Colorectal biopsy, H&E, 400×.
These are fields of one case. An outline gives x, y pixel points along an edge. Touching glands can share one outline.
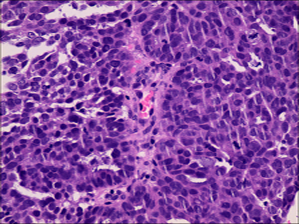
Tumor in the picture above:
0,0 0,223 287,223 298,0; excluding 135,26 151,58 180,65 161,96 158,119 166,136 155,143 157,163 151,176 155,185 137,186 135,192 122,203 83,209 72,198 74,191 91,191 118,183 131,176 134,169 134,151 123,138 120,117 122,95 113,92 112,88 127,87 131,80 130,69 135,63 132,51 125,44
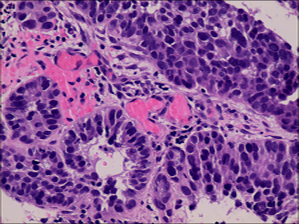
Tumor in the picture above:
148,149 120,111 112,110 69,132 65,158 83,173 80,179 72,180 62,171 54,152 28,150 16,156 0,149 0,187 27,192 38,203 67,204 86,191 120,211 135,204 135,192 144,185
44,77 19,88 10,97 11,106 6,109 6,116 14,137 20,141 30,142 35,136 43,138 56,127 59,114 53,98 58,91
21,1 17,17 22,21 23,26 31,29 51,26 51,23 46,19 52,17 54,14 48,9 43,0
76,0 93,21 108,16 122,35 139,34 168,80 233,88 259,112 282,114 282,126 298,132 298,56 244,10 223,0
151,197 169,215 179,206 194,208 207,190 232,196 247,191 254,194 254,211 265,219 285,196 298,192 298,141 235,146 215,132 198,131 183,151 173,145 166,149
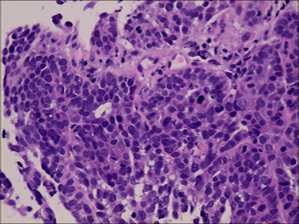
Tumor in the picture above:
0,172 0,199 3,199 24,215 28,211 30,211 31,208 29,206 17,203 12,198 10,182 7,177
8,34 8,147 44,223 298,223 298,0 145,0 129,42 208,59 153,86 111,73 99,86 64,59 30,58 37,24
117,12 103,13 95,25 90,38 91,49 98,54 107,54 116,36
Impression: adenocarcinoma.